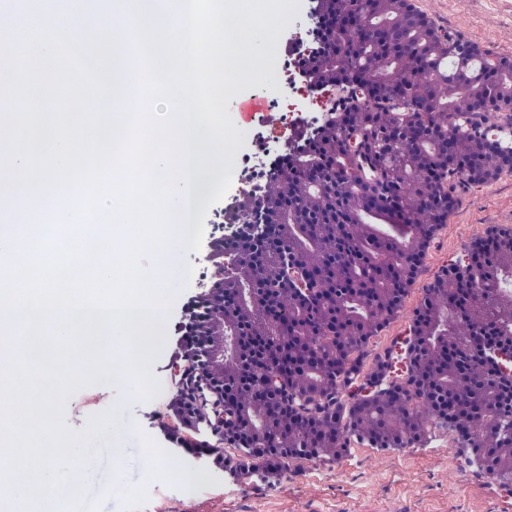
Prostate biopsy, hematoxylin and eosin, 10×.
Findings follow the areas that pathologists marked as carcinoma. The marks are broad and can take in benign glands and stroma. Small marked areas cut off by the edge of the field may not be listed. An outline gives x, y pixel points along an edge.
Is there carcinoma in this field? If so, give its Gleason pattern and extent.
Yes: prostatic adenocarcinoma, Gleason pattern 4.
Pattern 4 in about 80% of the tissue.
There is a cribriform component.
Pattern 4:
313,0 297,91 355,99 222,221 245,225 222,282 182,310 167,440 235,479 293,479 353,445 455,437 511,504 511,211 447,259 393,346 338,393 448,216 511,172 511,54 409,0